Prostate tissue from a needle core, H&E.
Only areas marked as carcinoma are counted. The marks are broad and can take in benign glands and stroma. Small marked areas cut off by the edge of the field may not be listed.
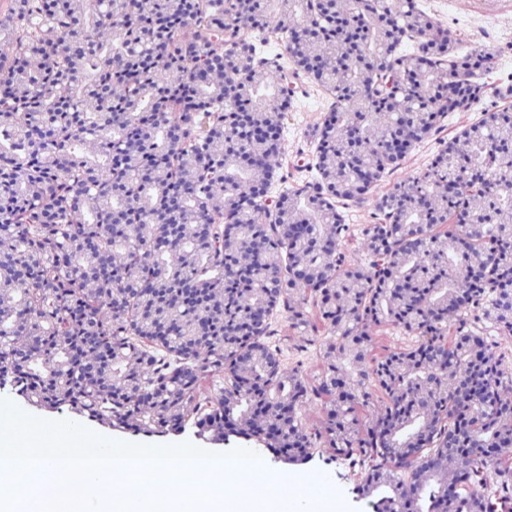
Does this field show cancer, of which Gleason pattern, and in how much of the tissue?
Yes: prostatic adenocarcinoma, Gleason pattern 4.
Pattern 4 in nearly all of the tissue.
Cribriform pattern: absent.